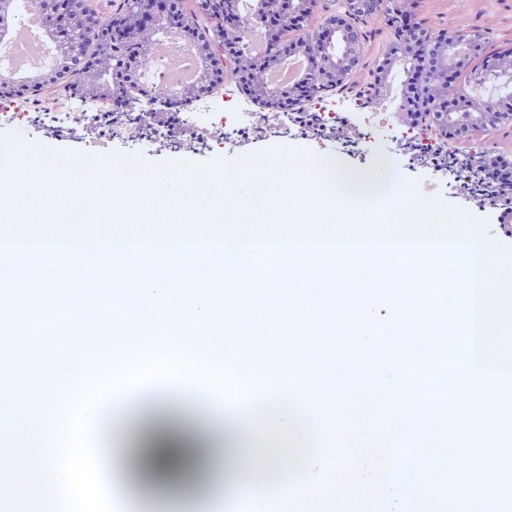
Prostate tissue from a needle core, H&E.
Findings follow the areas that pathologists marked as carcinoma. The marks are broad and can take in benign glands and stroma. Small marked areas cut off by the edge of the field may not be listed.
Adenocarcinoma, Gleason pattern 3 in about 90% of the tissue.